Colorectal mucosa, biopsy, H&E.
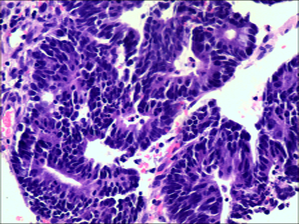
This is colorectal adenocarcinoma.